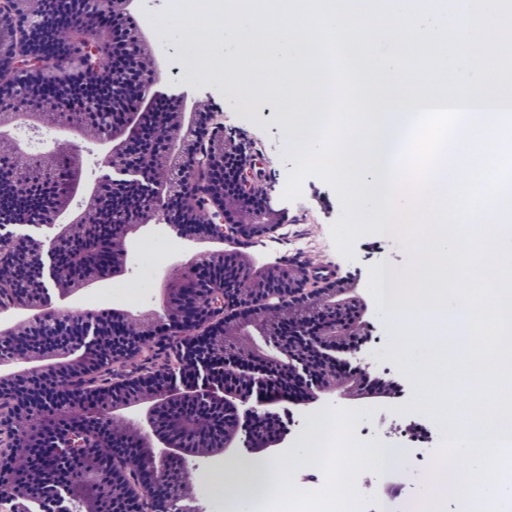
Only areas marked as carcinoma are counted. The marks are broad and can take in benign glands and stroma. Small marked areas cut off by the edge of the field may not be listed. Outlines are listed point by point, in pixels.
Prostate needle biopsy, H&E, 10×.
Adenocarcinoma, Gleason pattern 4 in nearly all of the tissue.
Pattern 4:
0,0 0,511 197,511 203,461 322,393 390,393 342,265 211,110 152,86 125,0